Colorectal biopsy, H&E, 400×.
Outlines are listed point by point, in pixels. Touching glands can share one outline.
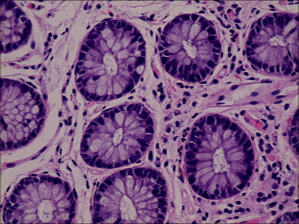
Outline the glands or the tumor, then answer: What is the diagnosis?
Glands:
0,0 0,52 9,52 28,40 30,21 13,0
0,78 0,150 21,146 35,136 43,113 39,95 31,86
6,197 5,223 70,223 74,215 74,201 67,183 50,175 23,178
135,27 103,21 83,42 75,81 88,100 118,97 137,82 144,66 144,42
149,111 137,103 101,112 91,121 83,135 83,159 92,166 119,167 135,161 143,154 152,138
97,187 93,223 163,223 166,187 159,172 126,168
181,14 170,21 159,35 158,47 162,65 175,78 201,81 216,66 220,44 205,18 197,14
202,117 191,132 185,173 199,195 227,198 245,186 252,170 253,150 242,128 222,115
268,13 249,34 246,42 248,59 253,65 286,74 298,71 298,15
Bland colorectal crypts without dysplasia.